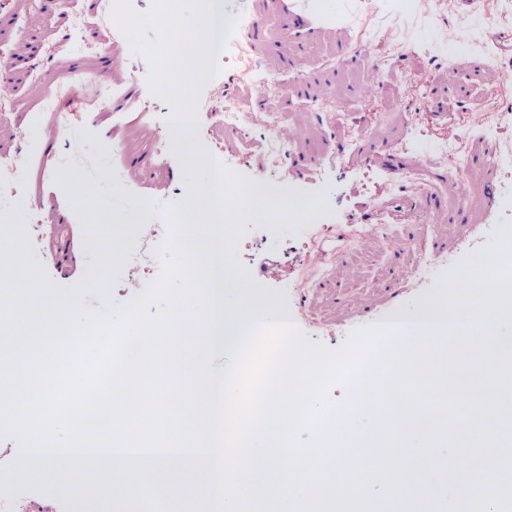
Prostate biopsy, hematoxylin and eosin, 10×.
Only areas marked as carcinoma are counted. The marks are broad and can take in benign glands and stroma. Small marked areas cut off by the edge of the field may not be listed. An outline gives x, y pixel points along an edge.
Benign prostatic tissue; no carcinoma.